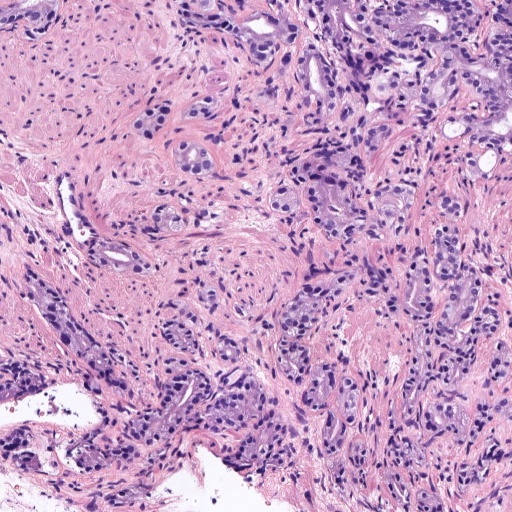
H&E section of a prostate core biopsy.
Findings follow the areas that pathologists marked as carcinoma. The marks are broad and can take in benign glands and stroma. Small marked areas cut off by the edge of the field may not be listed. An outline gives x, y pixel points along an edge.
Diagnosis: adenocarcinoma of the prostate
Gleason pattern 4: about 40% of the tissue
Gleason pattern 3: under 5% of the tissue
No cribriform glands.
Pattern 4:
178,0 249,62 294,51 323,122 302,210 334,262 281,307 269,359 297,424 319,420 319,459 374,457 400,511 511,511 511,0
Pattern 3:
0,0 0,32 21,43 31,44 42,41 53,31 59,0